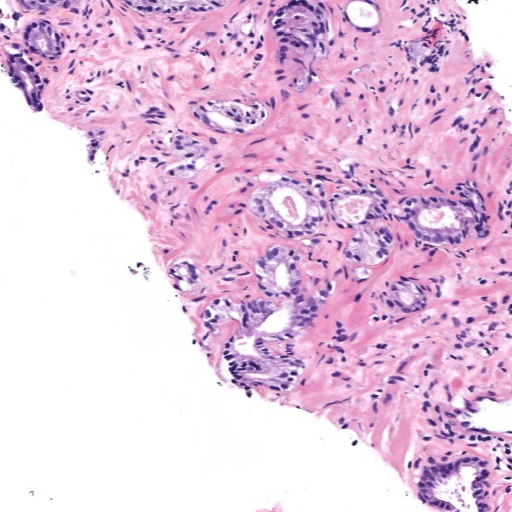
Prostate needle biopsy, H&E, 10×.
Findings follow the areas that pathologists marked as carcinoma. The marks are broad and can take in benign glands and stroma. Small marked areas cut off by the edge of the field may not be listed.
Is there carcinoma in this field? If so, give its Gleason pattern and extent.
Yes: adenocarcinoma, Gleason pattern 3.
Pattern 3 in about 10% of the tissue.